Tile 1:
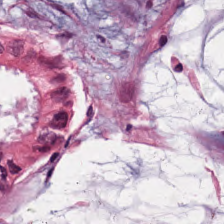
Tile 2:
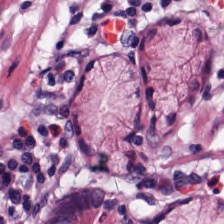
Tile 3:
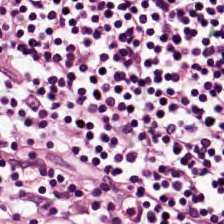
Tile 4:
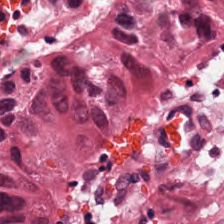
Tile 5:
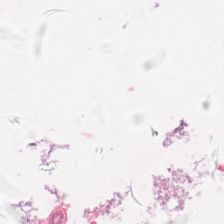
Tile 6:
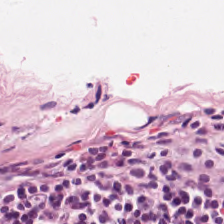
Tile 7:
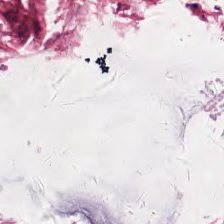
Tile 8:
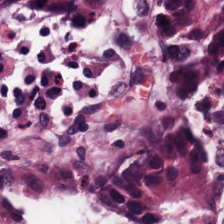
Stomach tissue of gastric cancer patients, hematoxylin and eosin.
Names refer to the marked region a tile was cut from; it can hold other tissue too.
Tile 1: mucus.
Tile 2: normal mucosa.
Tile 3: lymphocyte aggregate.
Tile 4: tumor epithelium.
Tile 5: mucus.
Tile 6: lymphocyte aggregate.
Tile 7: mucus.
Tile 8: tumor epithelium.